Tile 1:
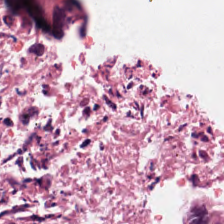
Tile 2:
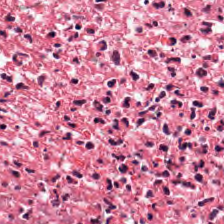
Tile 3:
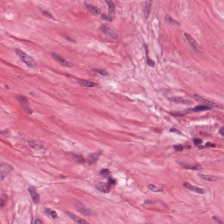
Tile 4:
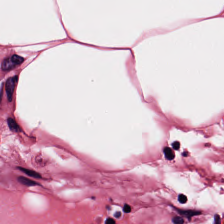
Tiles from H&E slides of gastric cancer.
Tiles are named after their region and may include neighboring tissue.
Tile 1: debris.
Tile 2: debris.
Tile 3: muscle.
Tile 4: adipose tissue.